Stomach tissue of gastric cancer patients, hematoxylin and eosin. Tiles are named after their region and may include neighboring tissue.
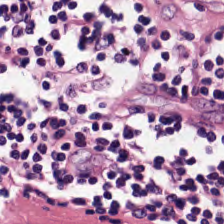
Region of lymphocyte aggregate.